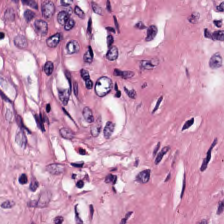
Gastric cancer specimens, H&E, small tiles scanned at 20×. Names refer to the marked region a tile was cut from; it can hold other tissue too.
Tissue type: stroma.
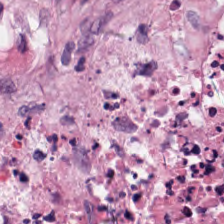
Tissue type: debris.